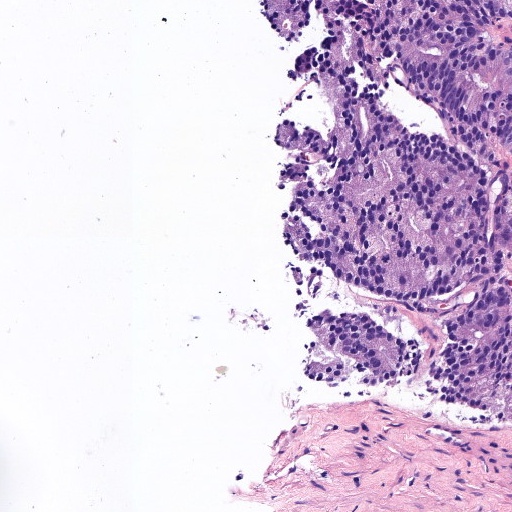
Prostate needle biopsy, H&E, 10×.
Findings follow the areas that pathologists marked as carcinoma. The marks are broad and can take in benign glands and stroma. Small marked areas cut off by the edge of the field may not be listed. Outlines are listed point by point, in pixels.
Adenocarcinoma of the prostate, Gleason pattern 4 in about 45% of the tissue.
There is a cribriform component.
Pattern 4:
(323, 0) (459, 140) (458, 159) (412, 140) (347, 144) (327, 184) (336, 263) (419, 306) (451, 390) (511, 419) (511, 0)